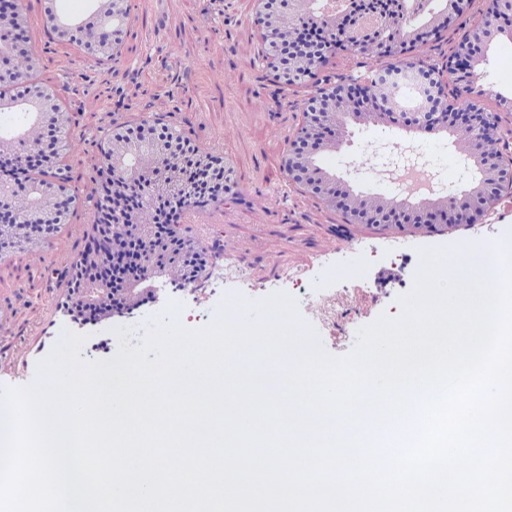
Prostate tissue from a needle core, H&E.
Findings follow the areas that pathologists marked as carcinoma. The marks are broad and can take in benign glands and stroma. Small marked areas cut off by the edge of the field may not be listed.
Prostatic adenocarcinoma, Gleason pattern 4 in about 70% of the tissue.
Cribriform glands are present.